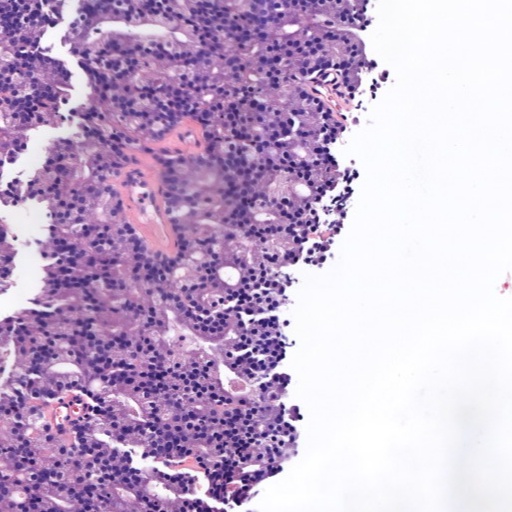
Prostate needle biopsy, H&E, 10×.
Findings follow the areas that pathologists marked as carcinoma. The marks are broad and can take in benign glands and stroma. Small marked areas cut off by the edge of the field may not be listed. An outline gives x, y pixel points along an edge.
Adenocarcinoma, Gleason pattern 4 in about 10% of the tissue.
Pattern 4:
0,402 0,511 222,511 151,499 127,456 95,430 57,432 50,407 39,400
35,0 0,0 0,154 17,127 50,111 62,95 64,80 58,72 19,58 38,18